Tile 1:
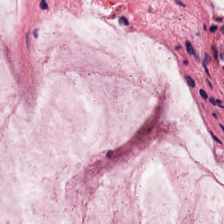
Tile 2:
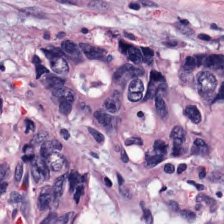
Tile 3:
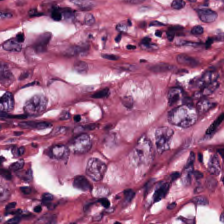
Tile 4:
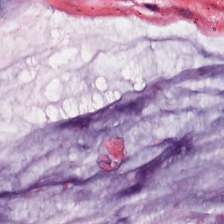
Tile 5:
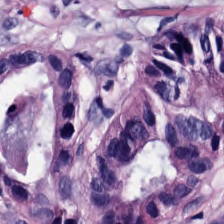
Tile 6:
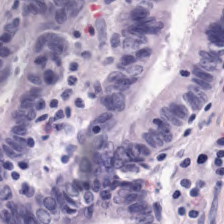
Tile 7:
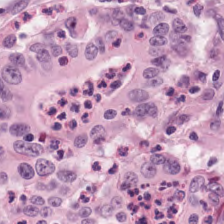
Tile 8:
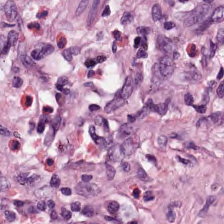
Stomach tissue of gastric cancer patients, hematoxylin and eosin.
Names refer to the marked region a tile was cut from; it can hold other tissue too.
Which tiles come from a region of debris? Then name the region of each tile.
None of them.
Tile 1: mucin.
Tile 2: tumor epithelium.
Tile 3: tumor epithelium.
Tile 4: mucin.
Tile 5: tumor epithelium.
Tile 6: tumor epithelium.
Tile 7: tumor epithelium.
Tile 8: stroma.